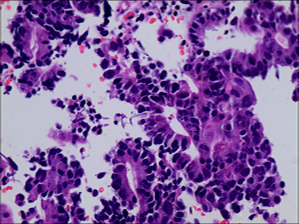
Colorectal biopsy, H&E, 400×.
Diagnosis: colorectal adenocarcinoma.